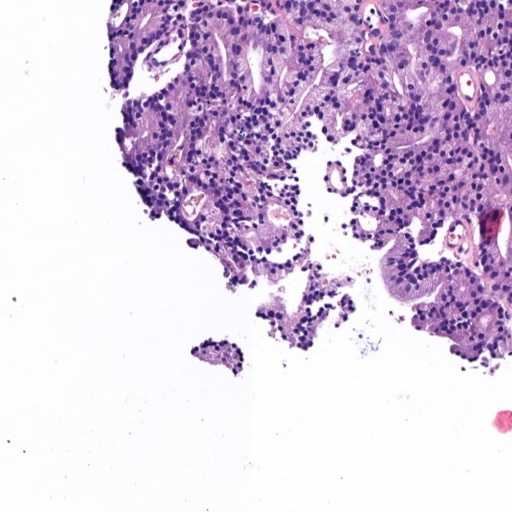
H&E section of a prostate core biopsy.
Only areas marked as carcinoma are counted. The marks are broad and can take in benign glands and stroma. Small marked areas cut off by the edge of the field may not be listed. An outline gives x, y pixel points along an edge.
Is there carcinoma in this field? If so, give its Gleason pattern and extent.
Yes: adenocarcinoma of the prostate, Gleason pattern 4.
Pattern 4 in about 65% of the tissue.
Cribriform glands are present.
Pattern 4:
114,0 115,88 162,33 189,28 184,69 136,101 127,127 137,184 164,221 246,246 292,243 301,230 264,189 265,144 308,118 329,138 351,127 363,152 351,211 362,238 390,243 422,218 511,206 510,0